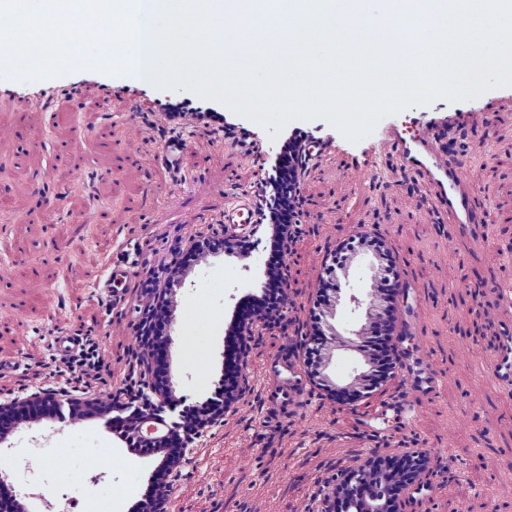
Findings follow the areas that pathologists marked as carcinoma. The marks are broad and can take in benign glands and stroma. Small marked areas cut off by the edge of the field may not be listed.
Prostate tissue from a needle core, H&E.
No carcinoma. Benign prostate.